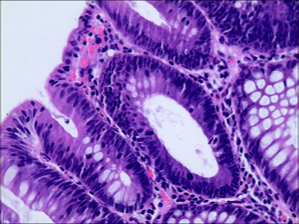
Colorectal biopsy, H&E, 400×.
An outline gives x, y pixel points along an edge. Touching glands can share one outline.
Glands:
(2, 0) (0, 223) (123, 223) (45, 163) (120, 211) (151, 195) (123, 138) (65, 74) (89, 0)
(95, 0) (112, 26) (145, 50) (189, 69) (211, 63) (209, 30) (190, 0)
(107, 57) (99, 77) (107, 112) (146, 158) (191, 193) (232, 196) (243, 174) (200, 84) (125, 51)
(163, 217) (163, 223) (267, 223) (261, 217) (239, 207) (178, 205)
(199, 0) (227, 44) (270, 54) (298, 46) (298, 0)
(239, 64) (231, 106) (246, 152) (298, 216) (298, 59)
This is low-grade intraepithelial neoplasia.